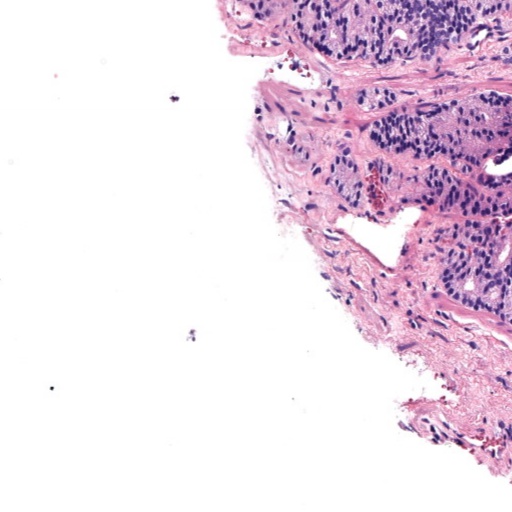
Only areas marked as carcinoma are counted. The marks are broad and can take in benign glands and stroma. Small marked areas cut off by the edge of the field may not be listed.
Prostate tissue from a needle core, H&E.
Adenocarcinoma, Gleason pattern 4 in about 50% of the tissue.